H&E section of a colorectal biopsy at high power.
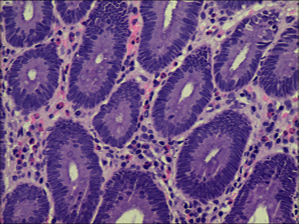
The findings are those of low-grade dysplasia (intraepithelial neoplasia).